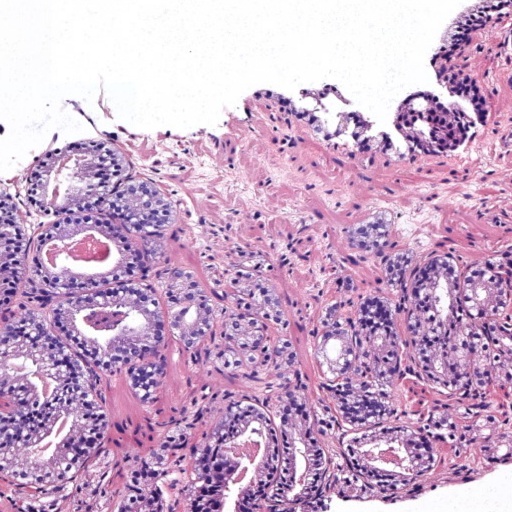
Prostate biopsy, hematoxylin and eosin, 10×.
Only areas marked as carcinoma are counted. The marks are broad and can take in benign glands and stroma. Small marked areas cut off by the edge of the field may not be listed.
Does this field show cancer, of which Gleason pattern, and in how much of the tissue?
Yes: adenocarcinoma of the prostate, Gleason pattern 4.
Pattern 4 in about 25% of the tissue.
No cribriform glands.